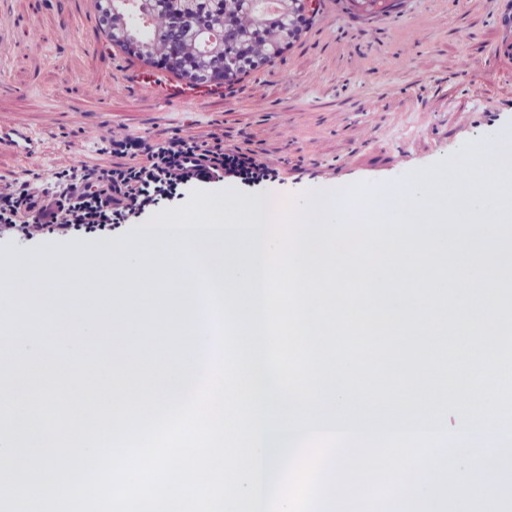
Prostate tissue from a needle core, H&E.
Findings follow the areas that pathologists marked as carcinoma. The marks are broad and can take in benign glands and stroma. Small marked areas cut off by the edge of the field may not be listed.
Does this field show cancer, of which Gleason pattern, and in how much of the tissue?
Yes: adenocarcinoma, Gleason pattern 4.
Pattern 4 in about 15% of the tissue.
Cribriform pattern: absent.